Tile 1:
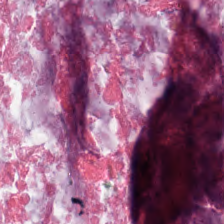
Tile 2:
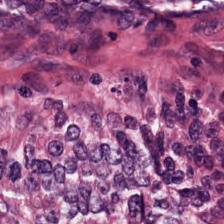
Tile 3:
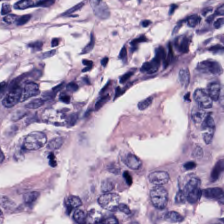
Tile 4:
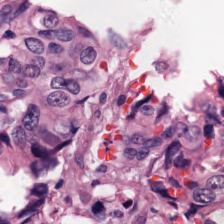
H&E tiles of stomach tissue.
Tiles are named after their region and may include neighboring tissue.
Tile 1: debris.
Tile 2: tumor epithelium.
Tile 3: tumor epithelium.
Tile 4: tumor epithelium.